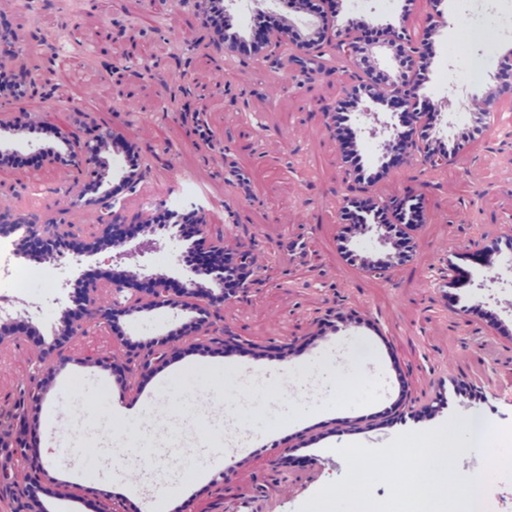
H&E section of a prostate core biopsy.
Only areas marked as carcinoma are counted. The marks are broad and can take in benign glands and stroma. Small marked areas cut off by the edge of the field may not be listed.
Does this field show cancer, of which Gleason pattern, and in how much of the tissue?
No carcinoma. Benign prostate.